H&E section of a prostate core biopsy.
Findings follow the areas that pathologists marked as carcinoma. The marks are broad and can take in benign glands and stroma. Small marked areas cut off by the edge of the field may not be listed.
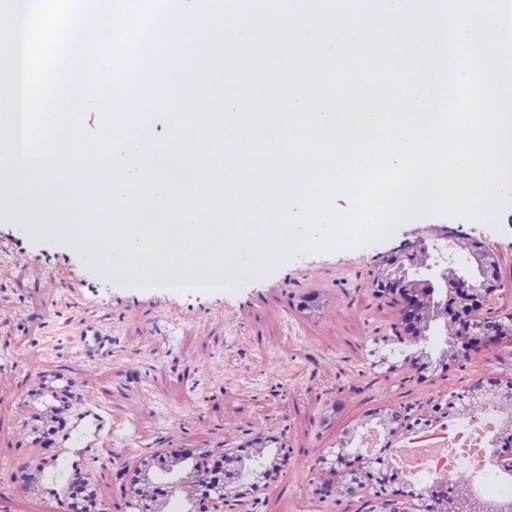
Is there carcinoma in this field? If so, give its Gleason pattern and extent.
Yes: adenocarcinoma, Gleason pattern 4.
Pattern 4 in about 70% of the tissue.
Cribriform pattern: absent.